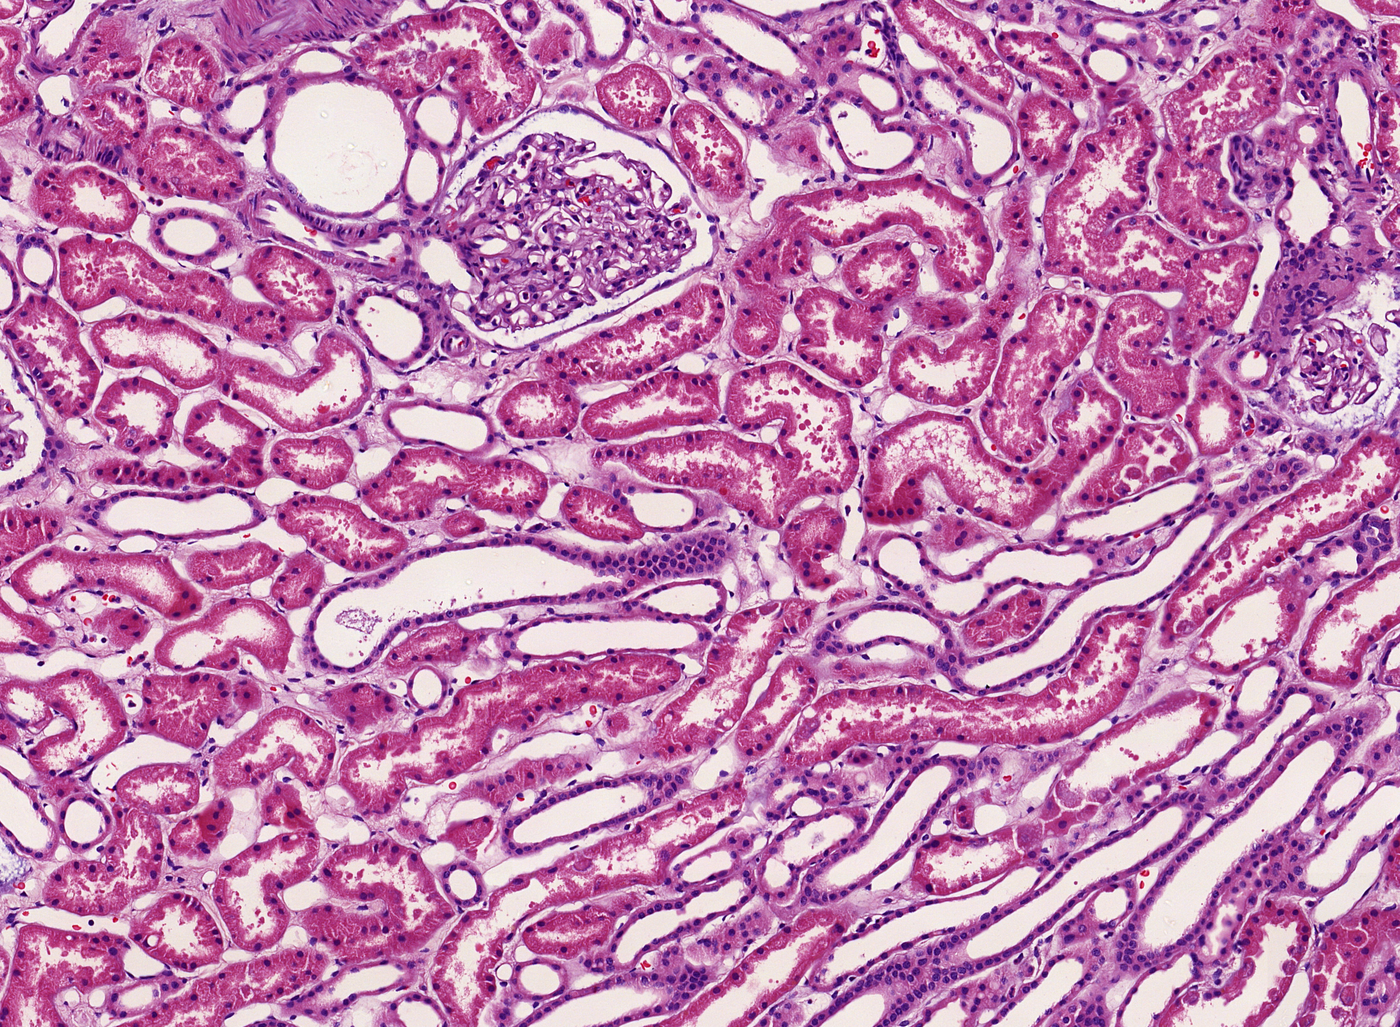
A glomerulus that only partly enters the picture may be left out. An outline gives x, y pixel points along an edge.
Renal histology.
One normal glomerulus.
Normal:
- (651, 130) (557, 102) (510, 112) (474, 139) (419, 221) (410, 257) (419, 308) (456, 340) (508, 355) (548, 349) (676, 279) (713, 250) (714, 201)